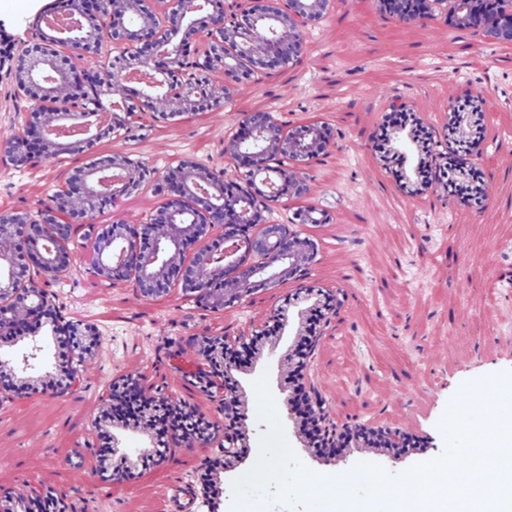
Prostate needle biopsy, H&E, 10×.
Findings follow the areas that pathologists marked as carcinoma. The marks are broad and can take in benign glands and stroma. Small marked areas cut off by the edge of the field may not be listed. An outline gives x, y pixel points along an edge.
Prostatic adenocarcinoma, Gleason pattern 3 in about 45% of the tissue.
Pattern 3:
(0, 309) (35, 279) (71, 277) (181, 328) (281, 299) (336, 258) (309, 215) (335, 175) (340, 128) (266, 84) (363, 39) (511, 52) (511, 0) (69, 0) (8, 35)